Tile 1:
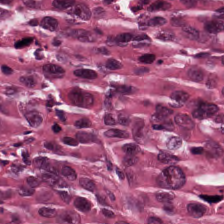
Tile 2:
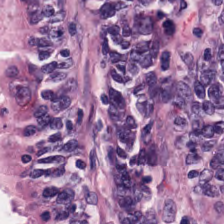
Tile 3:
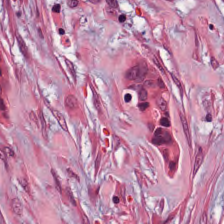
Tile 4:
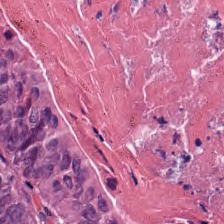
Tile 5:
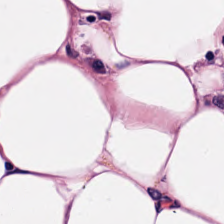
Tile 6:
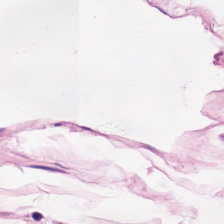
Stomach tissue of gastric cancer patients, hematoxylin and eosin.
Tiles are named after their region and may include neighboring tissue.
Tile 1: tumor epithelium.
Tile 2: tumor epithelium.
Tile 3: stroma.
Tile 4: debris.
Tile 5: adipose tissue.
Tile 6: adipose tissue.